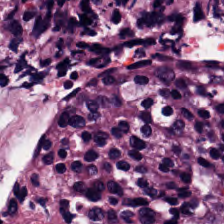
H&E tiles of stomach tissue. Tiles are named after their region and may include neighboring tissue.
Tissue type: tumor epithelium.
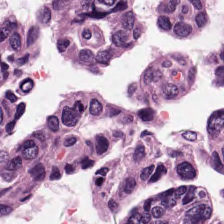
Tissue type: tumor epithelium.
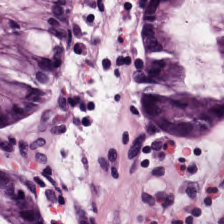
Tissue type: normal gastric mucosa.
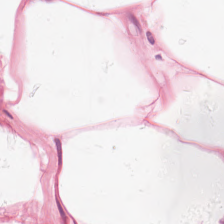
Tissue type: adipose tissue.
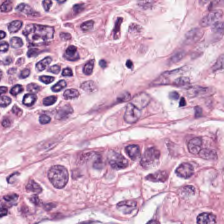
Tissue type: tumor epithelium.
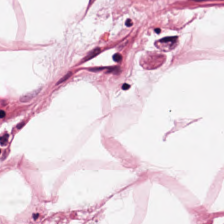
Tissue type: adipose tissue.